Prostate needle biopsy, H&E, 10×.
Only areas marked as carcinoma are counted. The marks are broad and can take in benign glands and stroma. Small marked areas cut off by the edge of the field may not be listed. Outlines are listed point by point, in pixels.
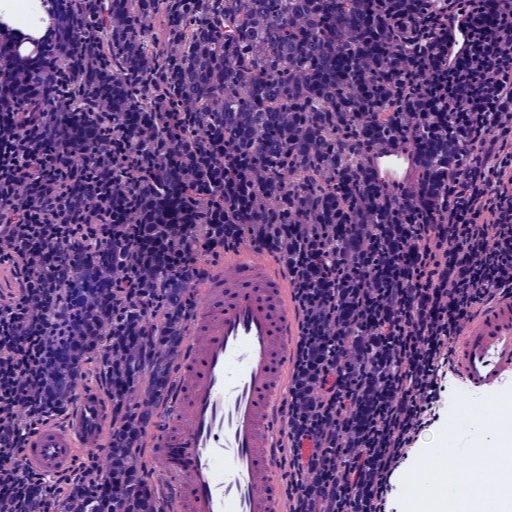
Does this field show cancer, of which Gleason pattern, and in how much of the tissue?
Yes: adenocarcinoma, Gleason pattern 5.
Pattern 5 in about 70% of the tissue.
Pattern 5:
(6, 424) (107, 382) (138, 441) (175, 305) (219, 267) (341, 245) (460, 256) (511, 135) (511, 0) (74, 0) (42, 118) (0, 165) (0, 245) (45, 271) (0, 338)
(309, 263) (280, 291) (277, 316) (297, 378) (300, 511) (399, 511) (397, 471) (433, 423) (420, 330) (406, 297) (382, 279)